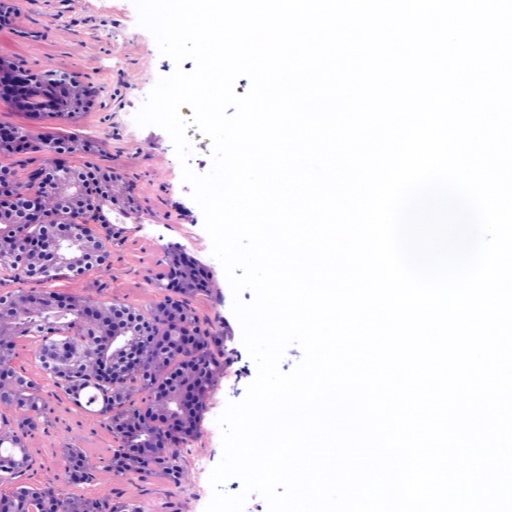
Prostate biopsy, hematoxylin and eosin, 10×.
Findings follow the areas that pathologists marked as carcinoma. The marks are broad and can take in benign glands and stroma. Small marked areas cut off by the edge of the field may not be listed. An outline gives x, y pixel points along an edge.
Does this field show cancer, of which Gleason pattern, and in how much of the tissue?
Yes: prostatic adenocarcinoma, Gleason pattern 4.
Pattern 4 in about 80% of the tissue.
Pattern 4:
0,0 0,511 199,511 228,297 194,249 141,233 80,84 14,49 26,12